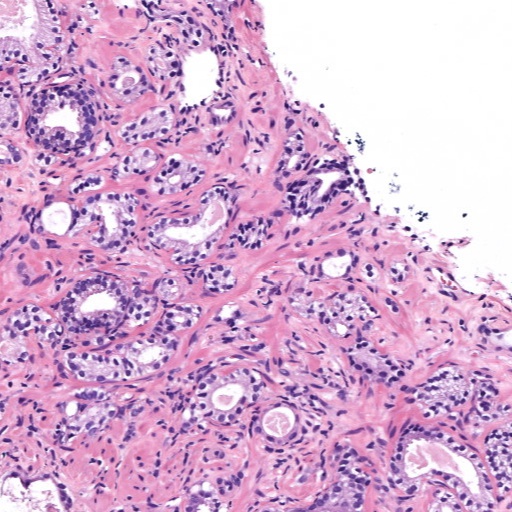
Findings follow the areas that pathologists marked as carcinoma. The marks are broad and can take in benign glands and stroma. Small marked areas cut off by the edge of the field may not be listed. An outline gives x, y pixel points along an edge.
Prostate biopsy, hematoxylin and eosin, 10×.
Adenocarcinoma, Gleason pattern 3 in about 15% of the tissue.
Pattern 3:
(0, 0) (0, 72) (7, 74) (16, 85) (23, 86) (37, 85) (52, 78) (64, 64) (64, 15) (60, 2)
(182, 58) (160, 43) (152, 43) (147, 48) (143, 67) (130, 54) (112, 54) (106, 79) (108, 90) (120, 104) (140, 104) (148, 92) (161, 93) (184, 74)
(135, 145) (117, 160) (115, 173) (125, 189) (143, 197) (140, 216) (149, 242) (173, 252) (178, 267) (203, 267) (231, 231) (238, 198) (226, 184) (212, 178) (220, 182) (209, 184) (211, 171) (201, 173) (167, 154) (177, 151) (162, 157) (154, 148)
(200, 379) (197, 392) (199, 408) (210, 423) (227, 424) (248, 411) (253, 415) (257, 435) (266, 441) (287, 446) (293, 443) (287, 443) (298, 431) (300, 434) (293, 441) (302, 437) (305, 424) (300, 411) (287, 399) (272, 399) (264, 403) (261, 401) (267, 385) (263, 373) (255, 366) (242, 363) (225, 371) (212, 369)
(373, 477) (363, 464) (353, 461) (349, 450) (341, 452) (338, 473) (320, 490) (316, 490) (308, 498) (292, 506) (264, 505) (255, 511) (370, 511) (365, 508) (365, 494) (371, 486)
(404, 424) (388, 462) (397, 492) (415, 498) (423, 511) (495, 511) (495, 487) (478, 451) (438, 425)